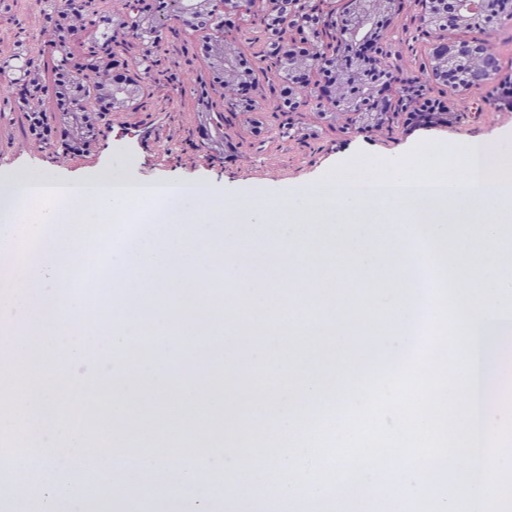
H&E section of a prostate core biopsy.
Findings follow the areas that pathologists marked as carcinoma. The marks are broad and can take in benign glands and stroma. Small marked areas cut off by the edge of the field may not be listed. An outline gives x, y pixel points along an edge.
Prostatic adenocarcinoma, Gleason pattern 4 in nearly all of the tissue.
No cribriform glands.
Pattern 4:
0,0 2,147 117,129 194,173 511,120 511,0